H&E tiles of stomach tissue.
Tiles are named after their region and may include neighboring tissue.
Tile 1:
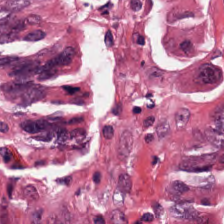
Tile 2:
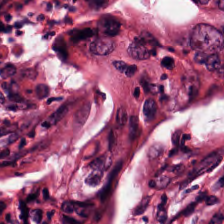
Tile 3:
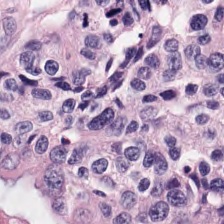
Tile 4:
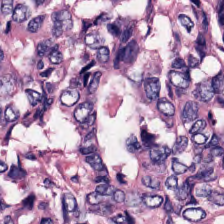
Tile 1: tumor epithelium.
Tile 2: tumor epithelium.
Tile 3: tumor epithelium.
Tile 4: tumor epithelium.